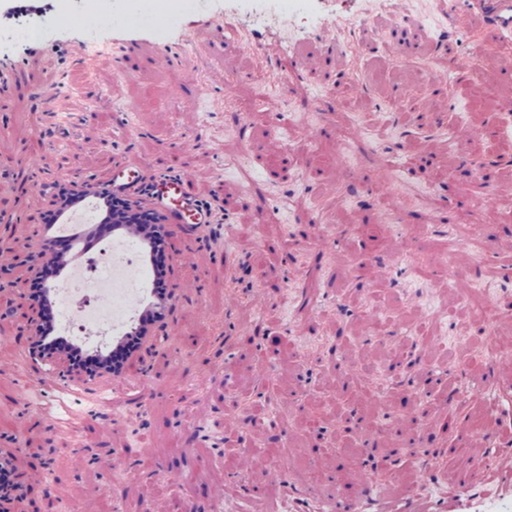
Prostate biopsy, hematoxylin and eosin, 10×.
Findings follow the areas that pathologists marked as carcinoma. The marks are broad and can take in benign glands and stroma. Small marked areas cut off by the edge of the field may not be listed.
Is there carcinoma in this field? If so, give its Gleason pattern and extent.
No carcinoma. Benign prostate.